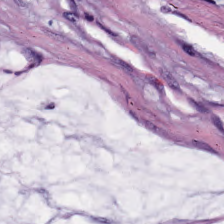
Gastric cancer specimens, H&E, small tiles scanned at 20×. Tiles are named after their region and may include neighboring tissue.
Mucus.
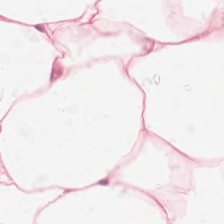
Adipose tissue.
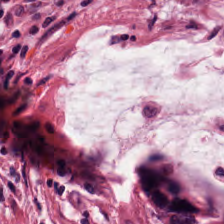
Mucus.
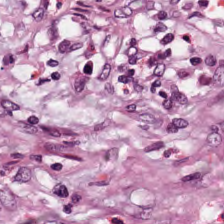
Stroma.